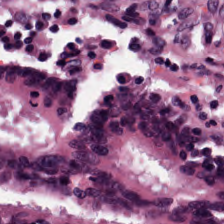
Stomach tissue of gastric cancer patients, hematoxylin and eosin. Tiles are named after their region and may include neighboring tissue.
Region of tumor epithelium.
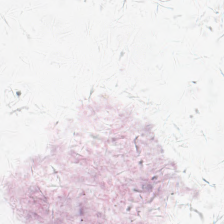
Region of mucus.
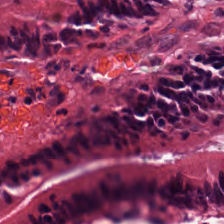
Region of normal mucosa.
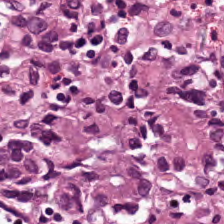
Region of tumor epithelium.